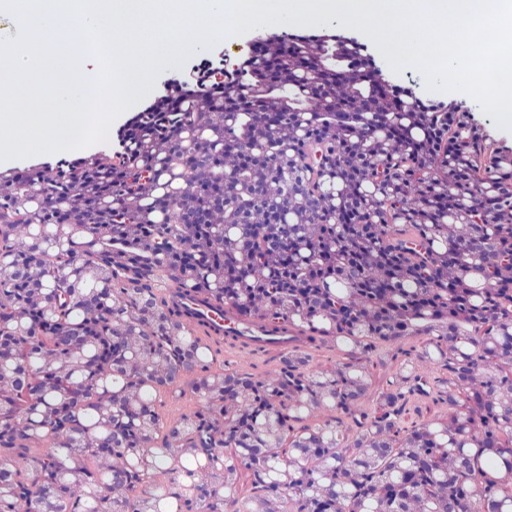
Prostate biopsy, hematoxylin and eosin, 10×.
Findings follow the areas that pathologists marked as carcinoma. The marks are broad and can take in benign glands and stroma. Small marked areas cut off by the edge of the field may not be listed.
Diagnosis: adenocarcinoma of the prostate
Gleason pattern 4: nearly all of the tissue